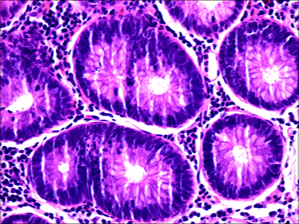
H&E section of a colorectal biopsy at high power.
This is low-grade intraepithelial neoplasia.